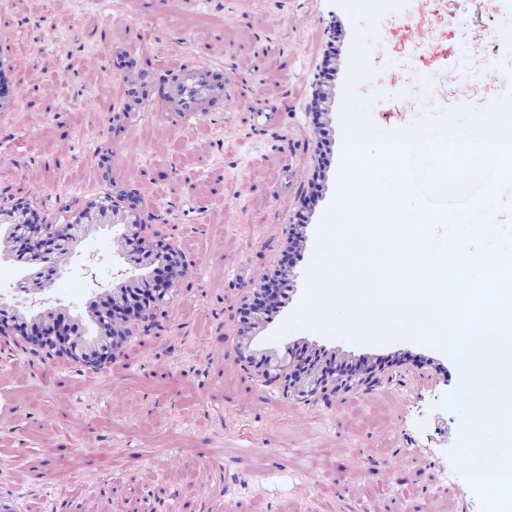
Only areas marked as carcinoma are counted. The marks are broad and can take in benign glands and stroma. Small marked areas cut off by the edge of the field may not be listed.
H&E section of a prostate core biopsy.
Benign prostatic tissue; no carcinoma.